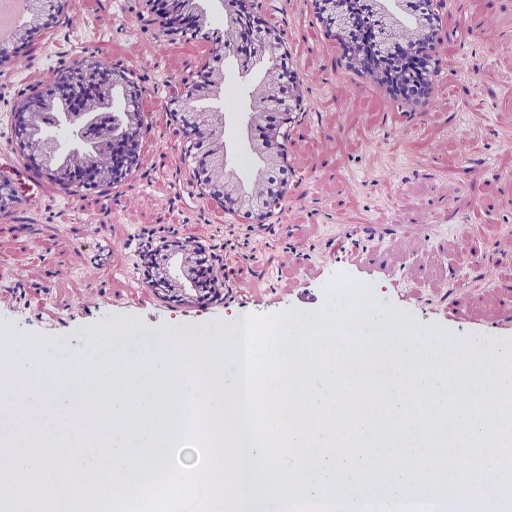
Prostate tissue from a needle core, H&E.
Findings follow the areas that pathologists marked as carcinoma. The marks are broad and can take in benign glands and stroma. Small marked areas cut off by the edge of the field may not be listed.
Benign prostatic tissue; no carcinoma.